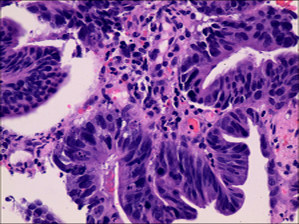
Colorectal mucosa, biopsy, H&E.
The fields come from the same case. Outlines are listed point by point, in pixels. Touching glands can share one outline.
Tumor epithelium in the picture above:
0,18 0,116 24,115 47,99 65,74 56,48 19,46 24,29
6,199 25,217 26,223 59,223 58,217 49,212 47,207 38,199 33,202 28,202 17,196 9,196
27,4 30,11 48,21 53,28 72,32 87,51 96,51 111,42 119,43 124,55 143,69 147,68 142,53 134,51 133,44 119,40 125,18 122,14 139,4 140,0 31,0
276,211 275,146 268,140 257,112 249,107 222,114 207,133 206,140 213,149 214,172 184,142 167,137 162,142 156,169 159,197 149,188 145,175 152,154 151,135 122,111 106,117 97,115 94,124 75,127 58,141 51,156 67,175 67,193 80,208 88,207 87,223 123,223 105,197 98,175 101,164 111,155 119,164 119,203 132,223 194,219 196,210 182,196 199,207 214,200 219,211 229,215 243,203 243,191 237,186 246,179 249,150 244,143 226,141 221,134 247,137 250,120 258,127 261,151 268,159 270,204
296,14 266,6 236,20 215,18 203,29 206,41 192,44 182,59 180,88 193,101 222,109 247,98 265,98 276,108 298,94 298,35 291,28
191,4 198,11 208,15 220,15 255,8 265,0 190,0
298,173 293,176 289,183 286,208 287,217 290,220 292,214 298,208
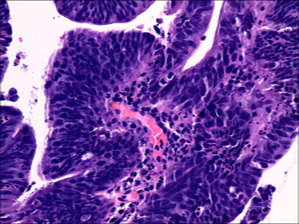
Tumor epithelium in the picture above:
6,0 0,0 0,79 8,64 7,57 4,54 5,49 11,40 11,28 8,22 8,7
298,0 223,0 212,46 184,70 213,0 167,0 181,12 165,45 64,34 44,88 42,171 59,179 18,199 33,129 0,106 0,223 228,223 249,200 241,223 258,223 274,190 256,187 298,134; excluding 107,97 118,101 124,99 141,114 146,111 153,116 167,135 170,143 167,155 174,160 162,182 149,190 140,202 132,202 116,215 112,214 112,203 97,193 101,190 109,192 124,176 134,177 140,173 142,162 139,148 145,141 133,130 124,132 114,127 111,122 113,114 104,106
62,15 72,20 112,23 131,20 154,0 55,0
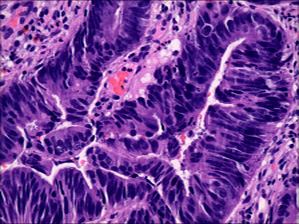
Tumor epithelium in the picture above:
0,80 0,164 18,161 0,172 0,223 86,223 135,196 127,223 224,223 278,150 295,64 266,12 206,0 147,99 94,102 109,65 144,57 152,0 88,0 72,41
298,168 282,175 283,188 274,204 272,223 298,223
Diagnosis: adenocarcinoma.